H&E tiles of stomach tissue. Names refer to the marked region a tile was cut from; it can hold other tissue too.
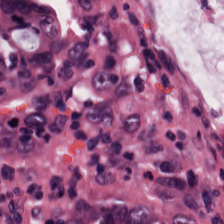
Tumor epithelium.
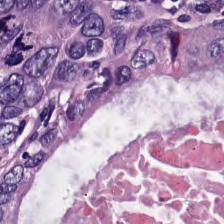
Tumor epithelium.
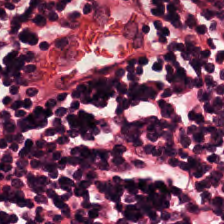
Lymphocyte aggregate.
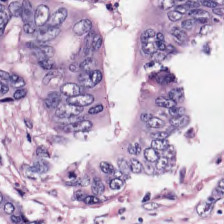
Tumor epithelium.